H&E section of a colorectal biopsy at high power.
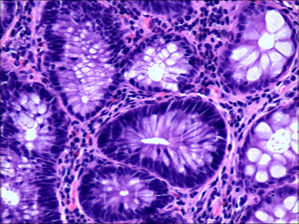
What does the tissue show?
Low-grade intraepithelial neoplasia.